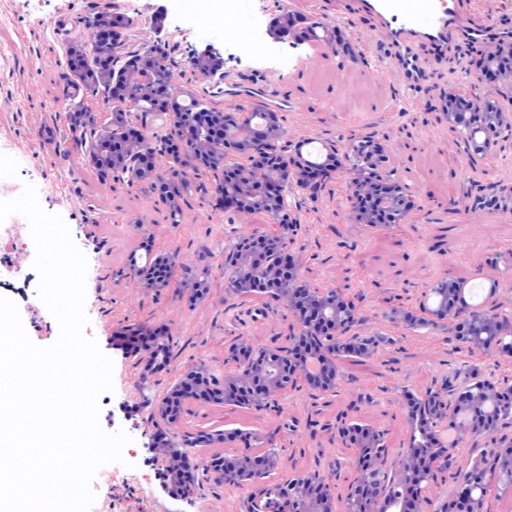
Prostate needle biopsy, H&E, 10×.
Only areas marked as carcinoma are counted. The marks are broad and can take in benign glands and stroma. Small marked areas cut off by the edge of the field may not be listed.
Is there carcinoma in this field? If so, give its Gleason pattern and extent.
Yes: adenocarcinoma of the prostate, Gleason pattern 4.
Pattern 4 in about 75% of the tissue.
Cribriform pattern: absent.